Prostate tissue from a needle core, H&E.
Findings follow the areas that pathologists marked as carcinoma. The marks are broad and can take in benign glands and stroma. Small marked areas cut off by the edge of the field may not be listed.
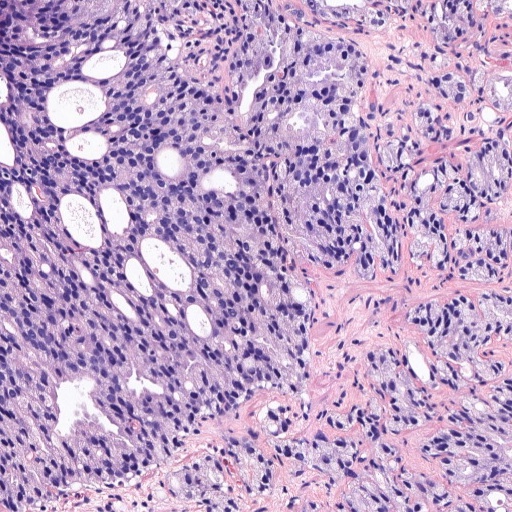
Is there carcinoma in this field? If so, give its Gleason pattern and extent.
Yes: prostatic adenocarcinoma, Gleason pattern 4.
Pattern 4 in about 45% of the tissue.
There is a cribriform component.